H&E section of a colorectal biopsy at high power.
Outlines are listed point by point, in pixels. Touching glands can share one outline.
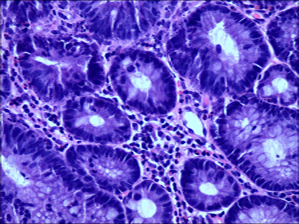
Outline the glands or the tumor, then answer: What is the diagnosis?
Glands:
(5, 125) (0, 137) (0, 223) (123, 223) (115, 198) (79, 180) (44, 148) (43, 139)
(18, 42) (23, 75) (40, 92) (52, 93) (60, 99) (69, 90) (75, 95) (82, 90) (91, 91) (92, 85) (103, 79) (101, 55) (77, 39) (24, 34)
(67, 100) (63, 119) (75, 138) (116, 142) (129, 137) (127, 116) (108, 101) (94, 97)
(67, 151) (68, 160) (85, 179) (93, 179) (115, 193) (129, 187) (139, 175) (135, 159) (122, 149) (73, 145)
(80, 2) (80, 8) (86, 11) (92, 23) (90, 30) (106, 40) (135, 38) (140, 30) (151, 26) (159, 17) (159, 0)
(114, 59) (111, 82) (123, 101) (143, 114) (165, 113) (173, 108) (174, 79) (152, 52) (129, 50)
(123, 200) (130, 223) (172, 223) (172, 208) (168, 194) (150, 180) (138, 184)
(201, 5) (167, 42) (172, 64) (181, 75) (195, 74) (201, 86) (215, 94) (226, 87) (242, 91) (270, 55) (251, 19) (226, 7)
(185, 162) (181, 171) (181, 185) (186, 200) (192, 206) (210, 211) (227, 206) (234, 200) (237, 185) (222, 167) (212, 161) (197, 158)
(230, 103) (217, 120) (220, 137) (215, 140) (228, 159) (263, 188) (298, 188) (298, 109) (245, 96)
(225, 218) (225, 223) (298, 223) (298, 208) (280, 199) (251, 195) (235, 203)
(272, 66) (266, 70) (259, 82) (259, 95) (269, 101) (279, 100) (288, 105) (298, 97) (298, 77) (283, 64)
(280, 12) (268, 24) (267, 32) (281, 59) (287, 58) (298, 72) (298, 7)
Low-grade intraepithelial neoplasia.